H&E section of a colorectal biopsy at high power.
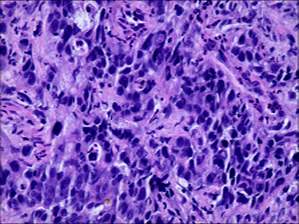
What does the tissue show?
Colorectal adenocarcinoma.